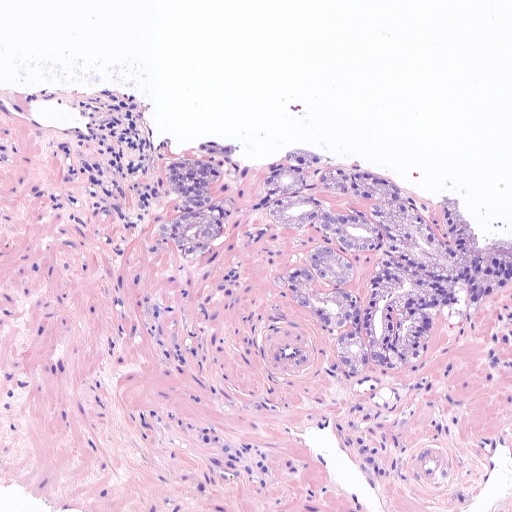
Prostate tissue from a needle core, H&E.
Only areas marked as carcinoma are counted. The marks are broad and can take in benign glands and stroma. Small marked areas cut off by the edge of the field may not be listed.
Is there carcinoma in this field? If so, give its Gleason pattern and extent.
Yes: adenocarcinoma, Gleason pattern 3.
Pattern 3 in about 30% of the tissue.